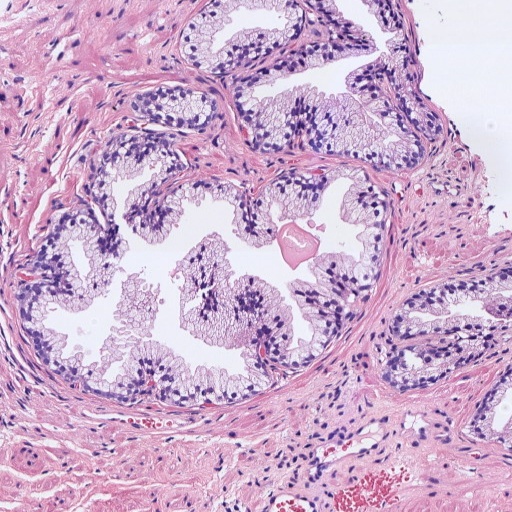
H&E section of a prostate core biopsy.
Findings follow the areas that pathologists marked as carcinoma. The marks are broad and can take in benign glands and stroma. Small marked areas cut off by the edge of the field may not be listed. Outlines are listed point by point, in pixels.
Benign prostatic tissue; no carcinoma.